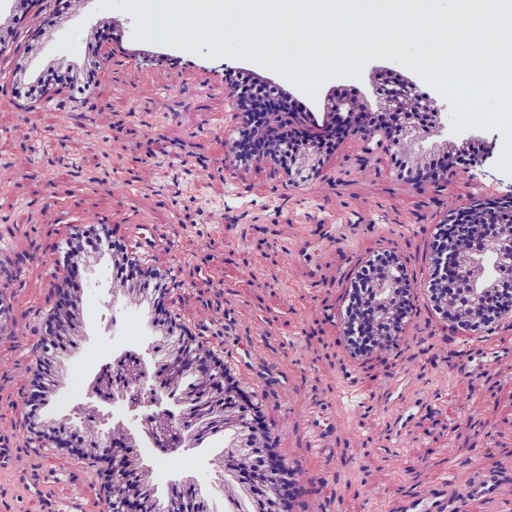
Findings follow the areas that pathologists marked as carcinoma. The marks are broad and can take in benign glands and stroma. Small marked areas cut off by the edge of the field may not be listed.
Prostate tissue from a needle core, H&E.
Benign prostatic tissue; no carcinoma.